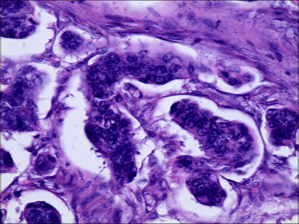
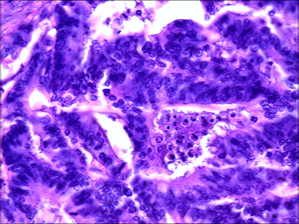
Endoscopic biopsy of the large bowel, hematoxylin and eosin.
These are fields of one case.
Impression: adenocarcinoma.